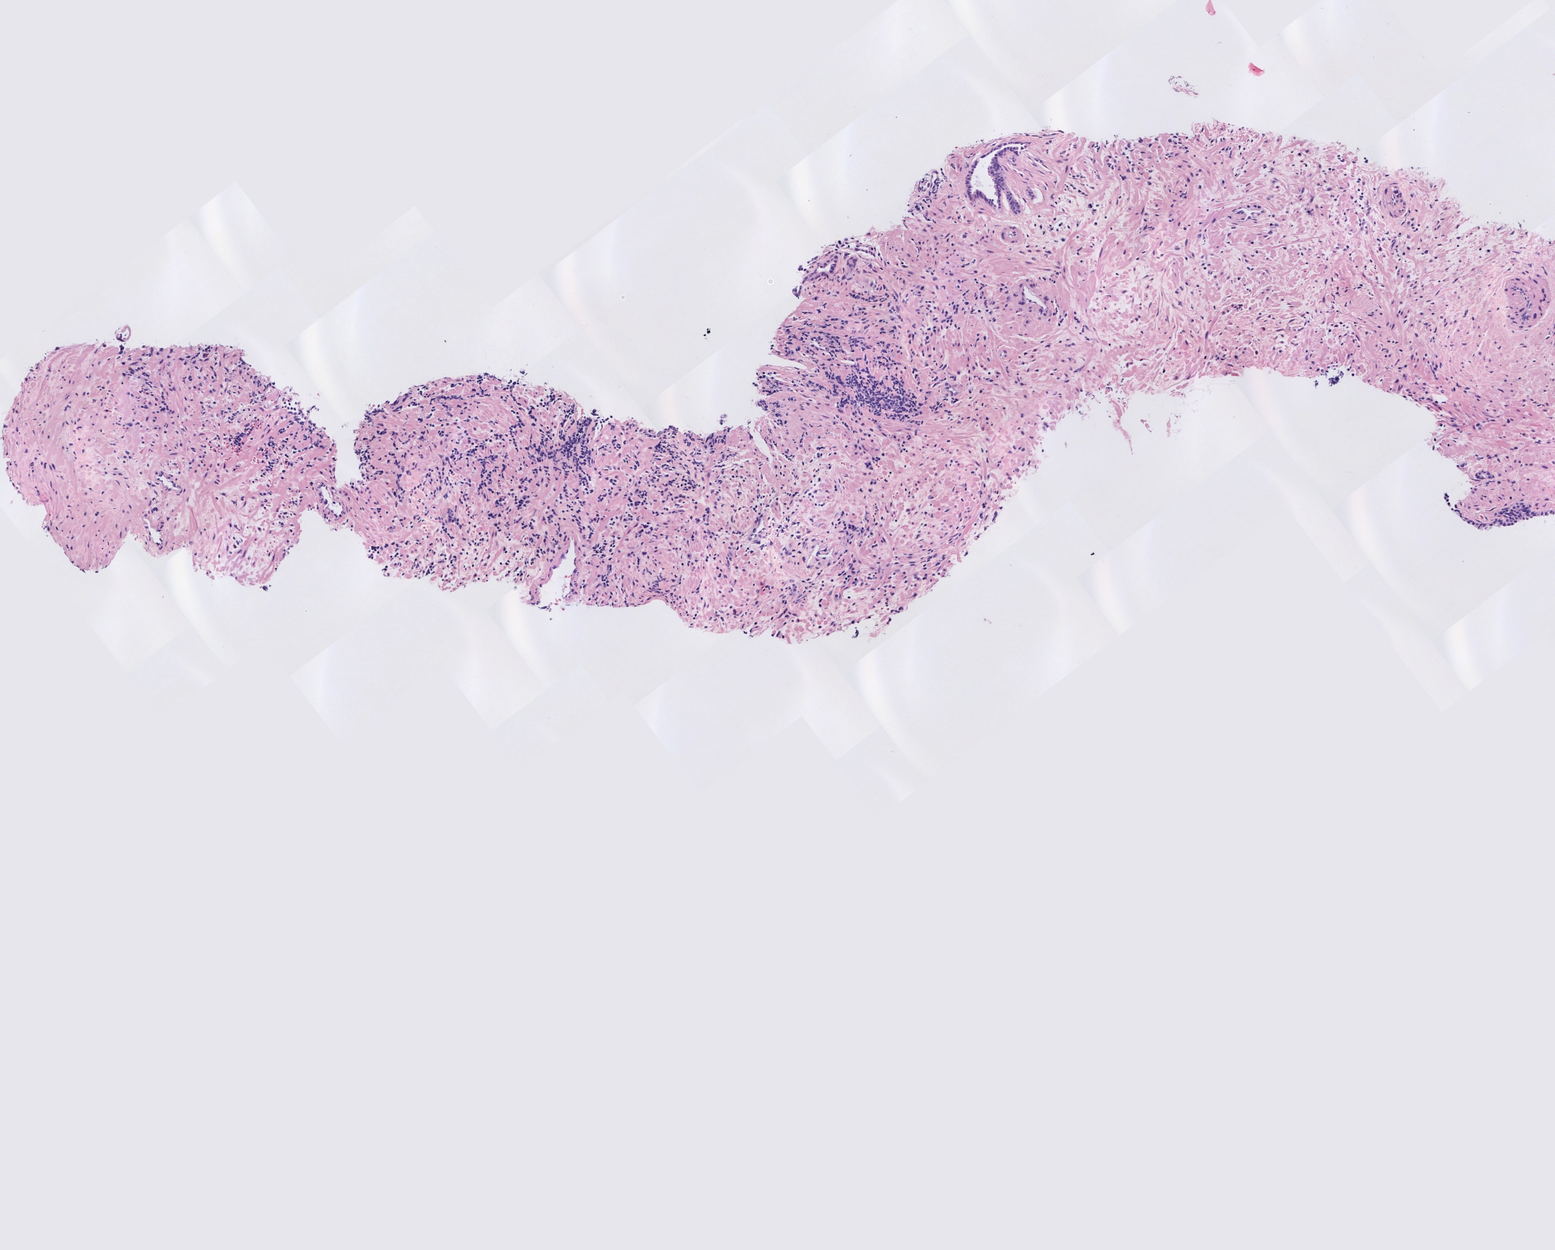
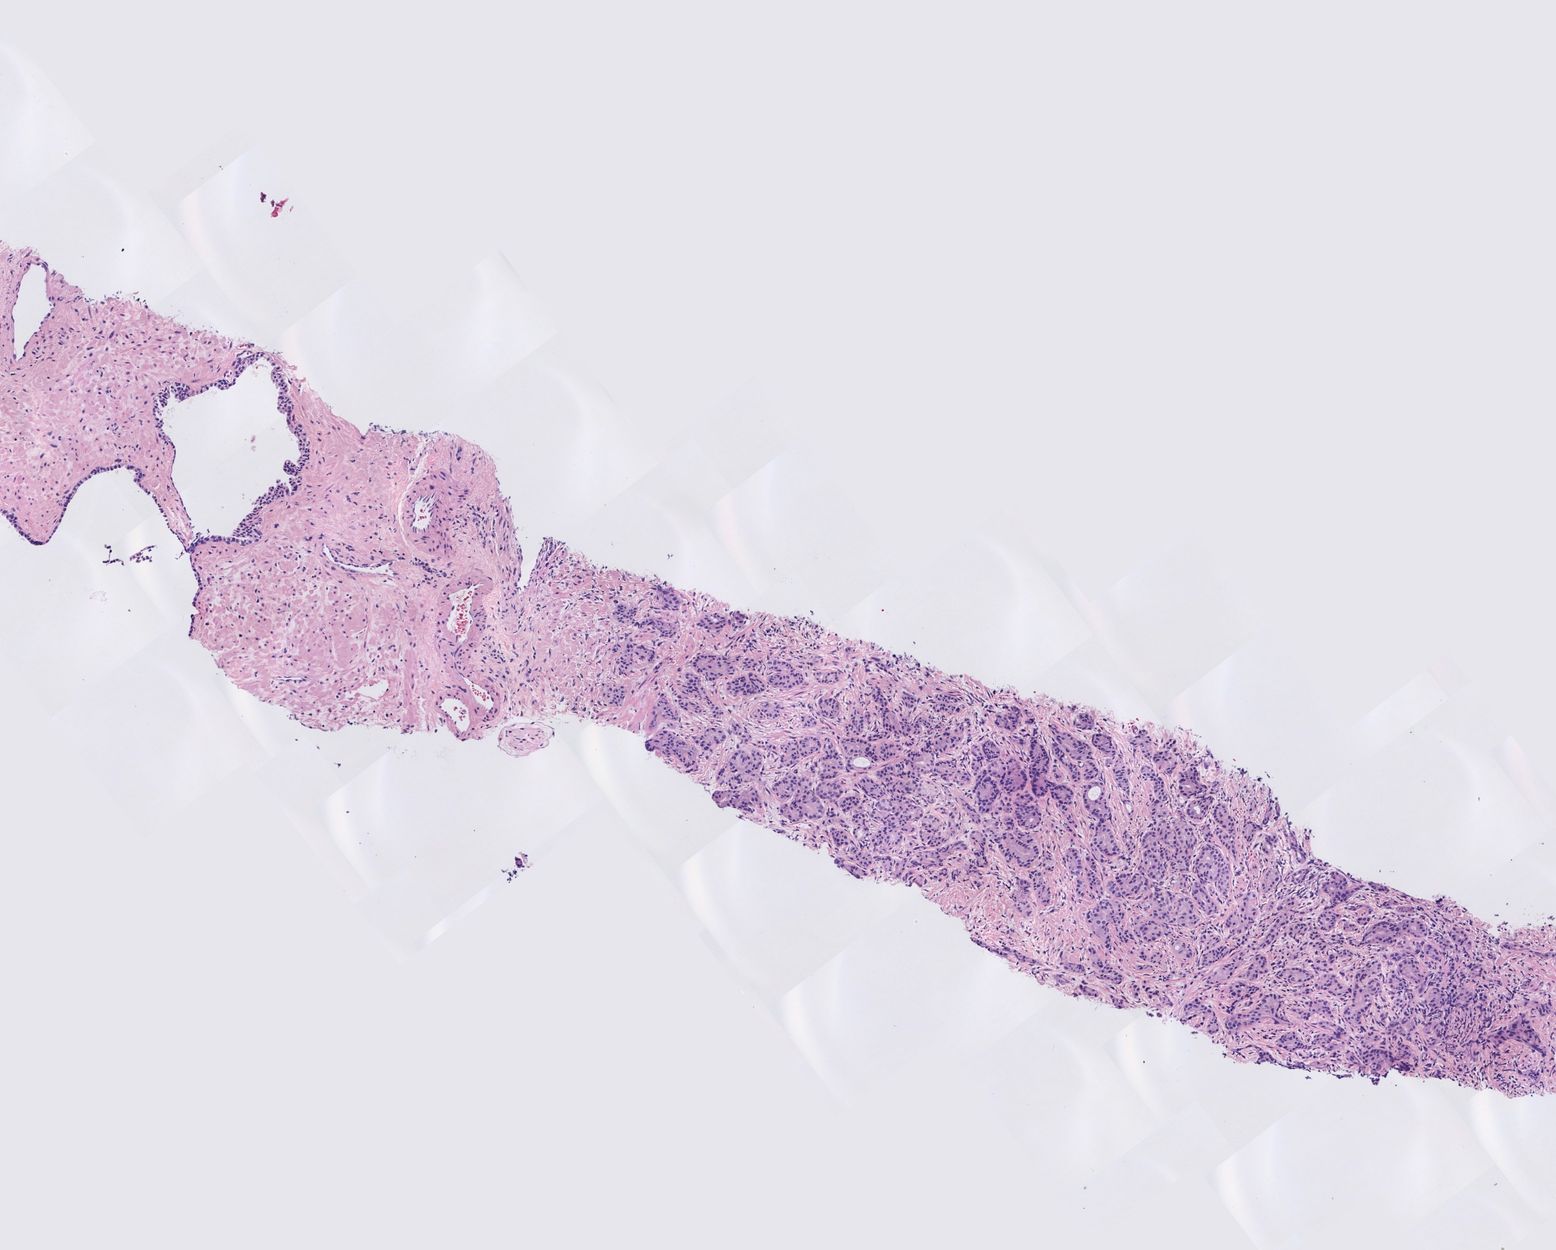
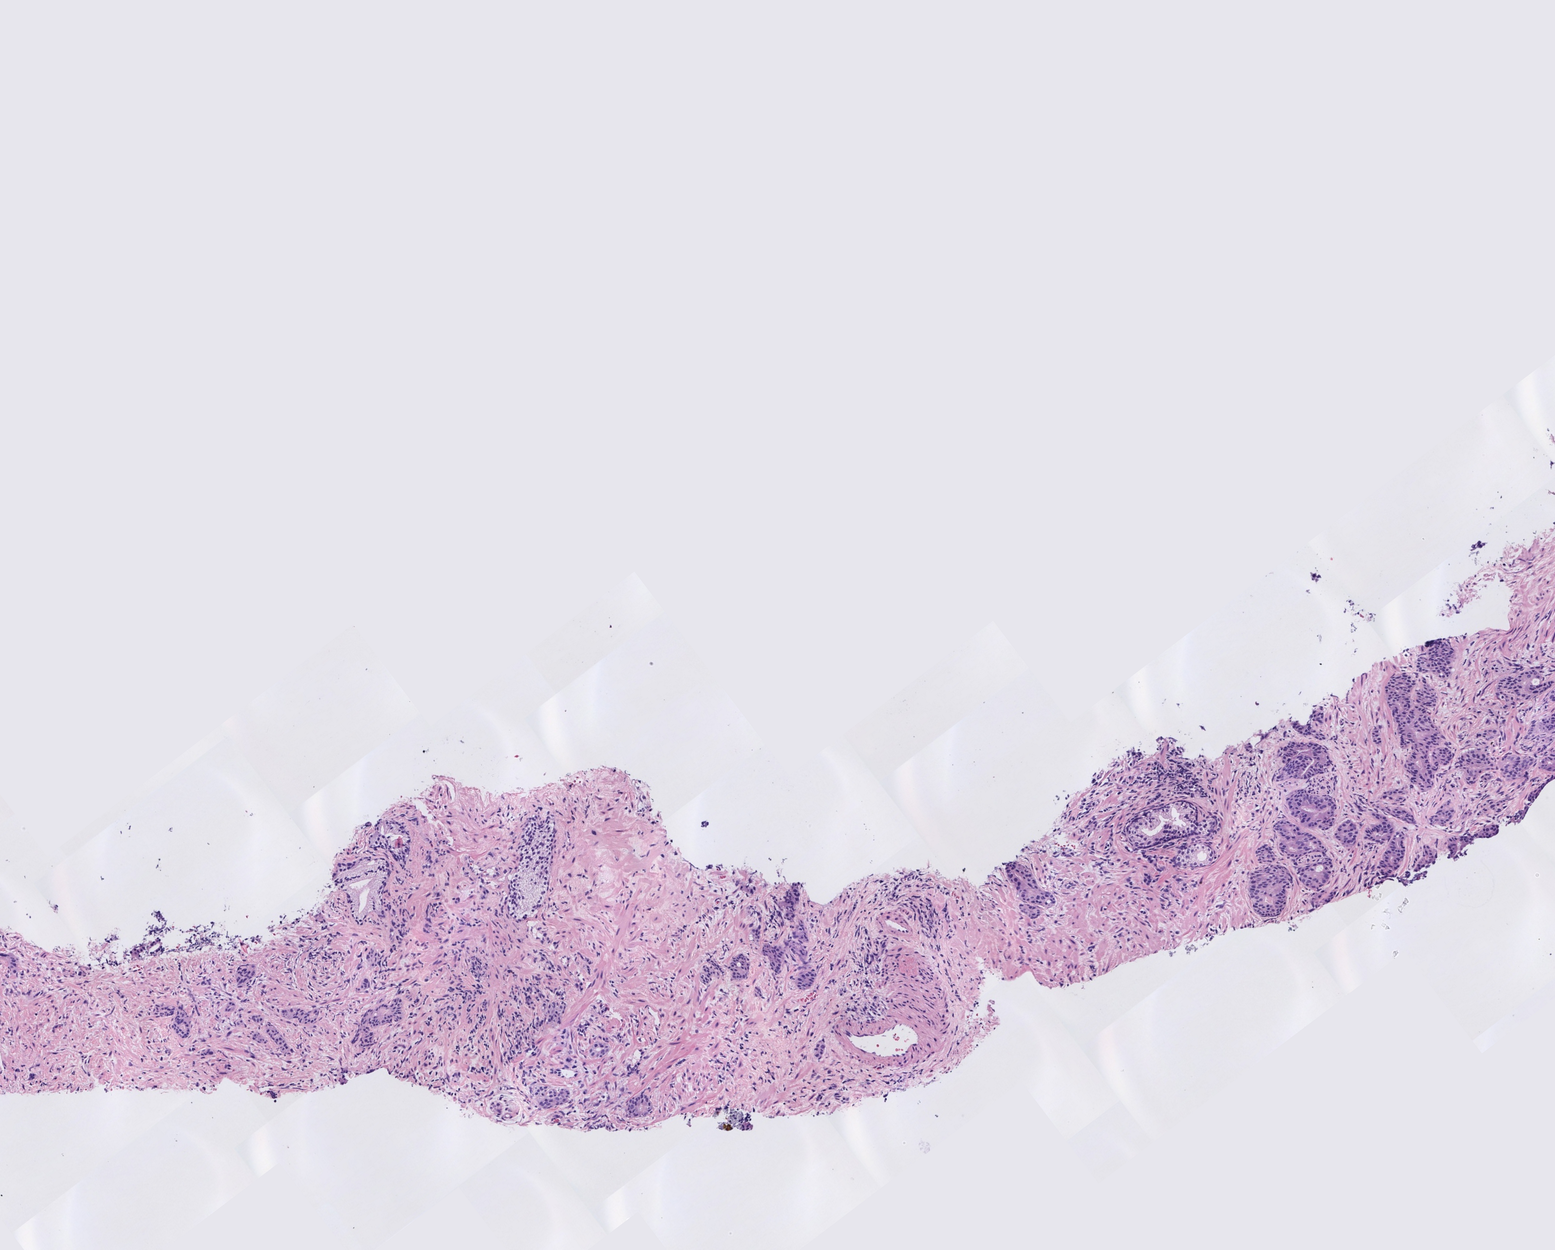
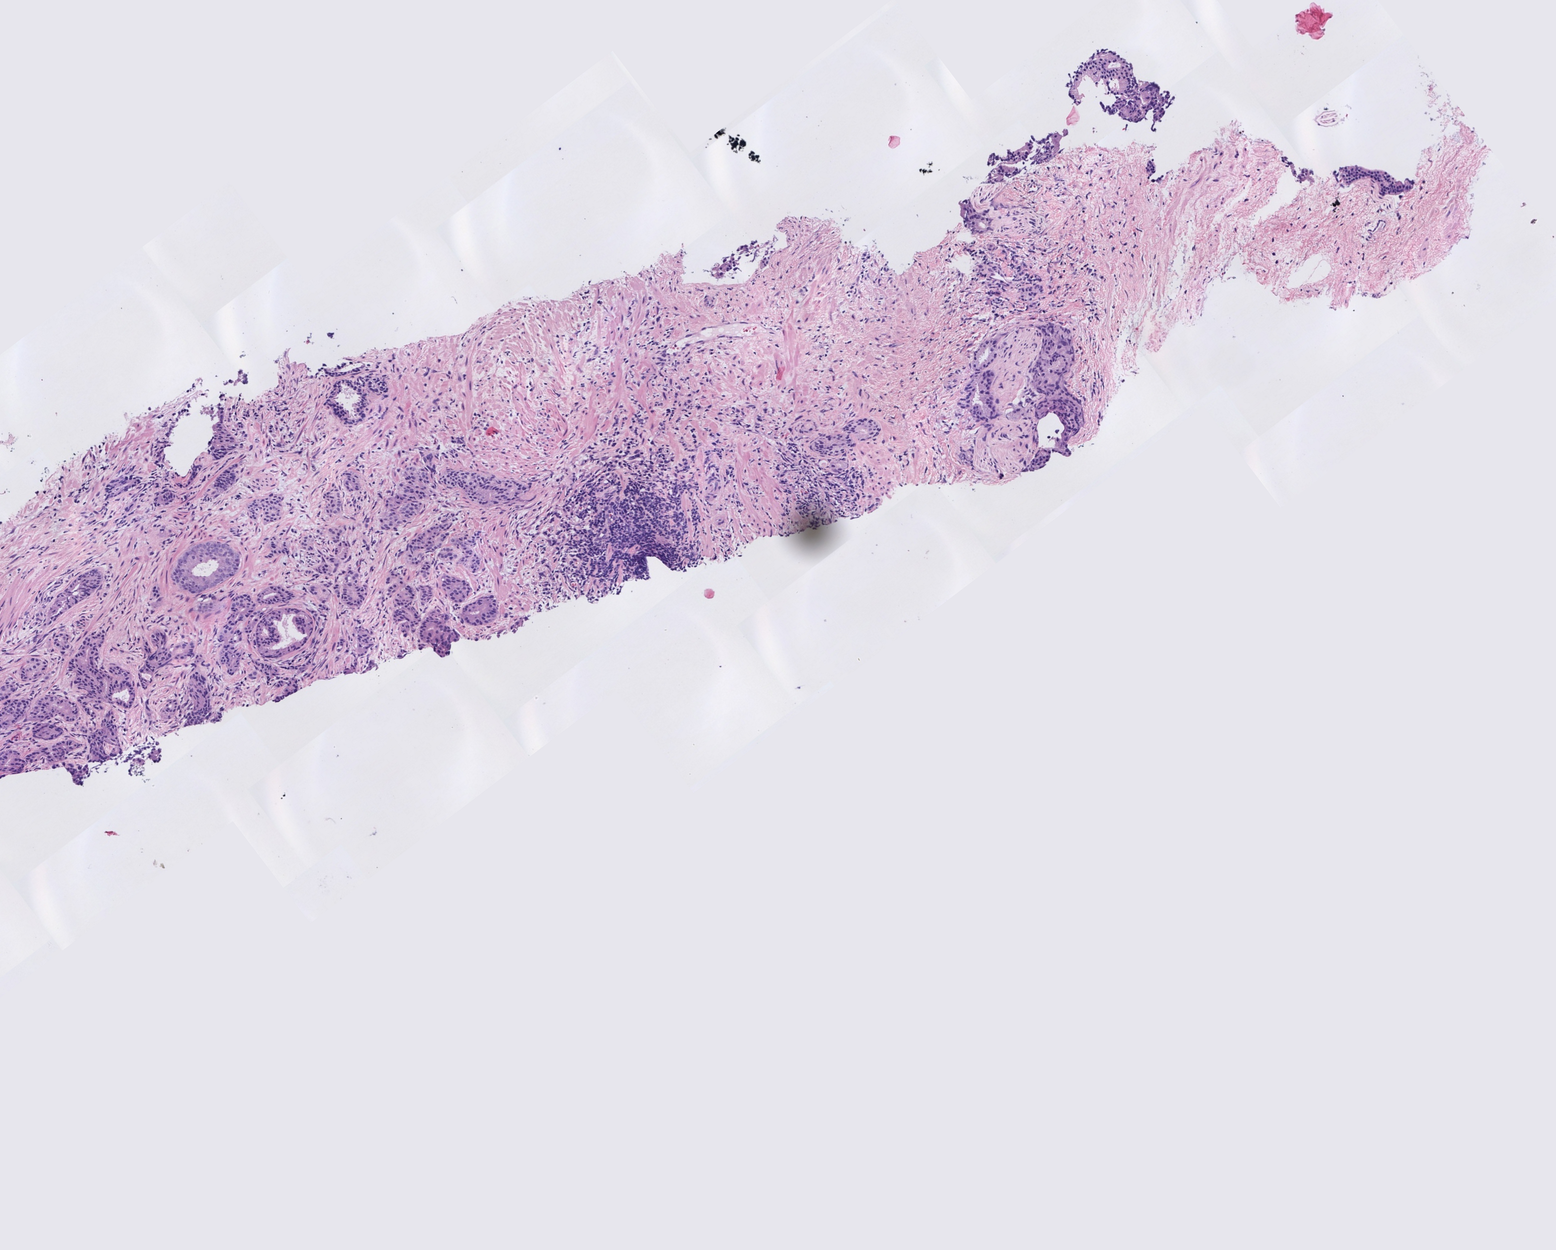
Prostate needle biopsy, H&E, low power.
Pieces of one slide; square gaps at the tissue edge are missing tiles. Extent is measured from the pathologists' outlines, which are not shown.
Prostatic adenocarcinoma, Gleason score 4+5=9, grade group 5.
Carcinoma involves about 25% of the tissue.